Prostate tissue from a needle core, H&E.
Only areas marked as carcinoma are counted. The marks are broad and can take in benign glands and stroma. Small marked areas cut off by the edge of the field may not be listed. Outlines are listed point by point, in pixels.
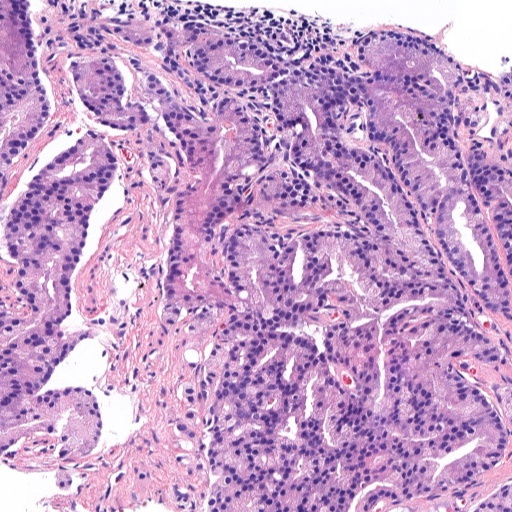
Adenocarcinoma of the prostate, Gleason pattern 4 in about 90% of the tissue.
Pattern 4:
0,0 0,463 148,447 212,511 511,511 511,149 467,141 471,74 405,32 299,67 220,41 162,74 39,52 52,69 29,0